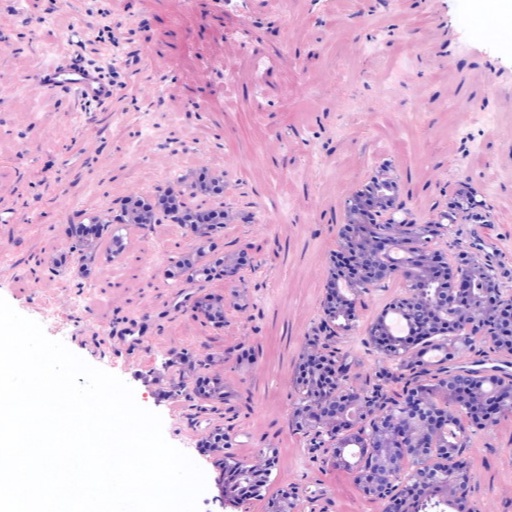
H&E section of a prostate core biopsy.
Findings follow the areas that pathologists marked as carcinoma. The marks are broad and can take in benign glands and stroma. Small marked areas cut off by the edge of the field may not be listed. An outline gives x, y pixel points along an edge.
Prostatic adenocarcinoma, Gleason pattern 4 in about 50% of the tissue.
Pattern 4:
(478, 172) (411, 216) (392, 154) (349, 175) (298, 352) (266, 280) (274, 215) (230, 172) (180, 165) (69, 204) (33, 276) (108, 295) (123, 359) (227, 453) (234, 511) (511, 511) (511, 244)